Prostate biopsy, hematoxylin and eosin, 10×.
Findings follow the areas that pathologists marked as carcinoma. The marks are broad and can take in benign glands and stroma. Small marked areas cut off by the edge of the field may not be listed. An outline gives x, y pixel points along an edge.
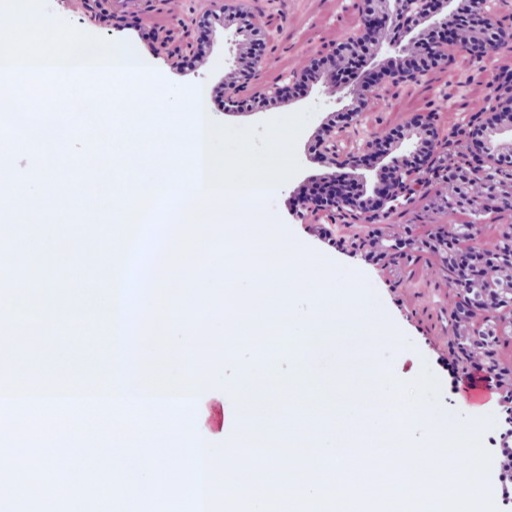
Diagnosis: adenocarcinoma
Gleason pattern 5: about 15% of the tissue
Pattern 5:
450,155 435,172 449,212 427,225 424,250 464,313 466,357 511,381 511,168